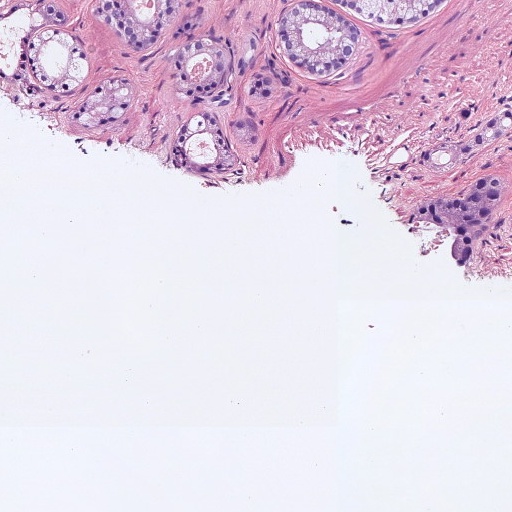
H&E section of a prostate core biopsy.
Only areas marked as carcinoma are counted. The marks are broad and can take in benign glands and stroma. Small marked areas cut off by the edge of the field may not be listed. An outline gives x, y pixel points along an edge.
Adenocarcinoma, Gleason pattern 3 in about 45% of the tissue.
Pattern 3:
(25, 57) (40, 99) (85, 92) (69, 110) (79, 138) (117, 147) (141, 113) (185, 177) (250, 187) (258, 173) (231, 146) (226, 124) (244, 49) (269, 47) (290, 79) (324, 89) (347, 79) (361, 55) (431, 34) (471, 0) (375, 0) (374, 8) (367, 0) (87, 0) (79, 17) (40, 26)